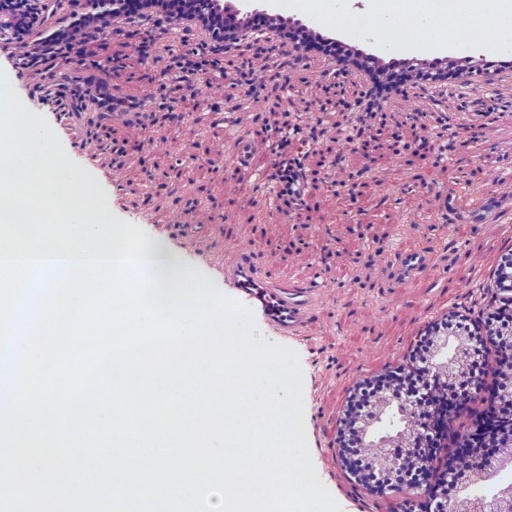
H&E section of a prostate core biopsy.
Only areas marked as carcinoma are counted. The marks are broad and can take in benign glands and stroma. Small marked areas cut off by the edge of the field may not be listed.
No carcinoma. Benign prostate.